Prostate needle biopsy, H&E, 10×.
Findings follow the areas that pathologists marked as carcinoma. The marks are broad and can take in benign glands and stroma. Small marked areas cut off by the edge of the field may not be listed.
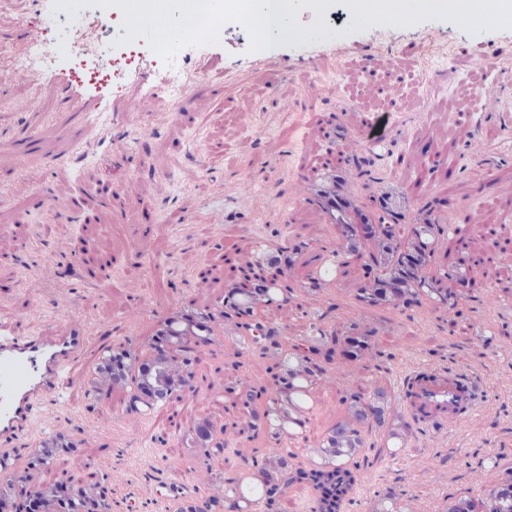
Diagnosis: adenocarcinoma
Gleason pattern 4: about 50% of the tissue